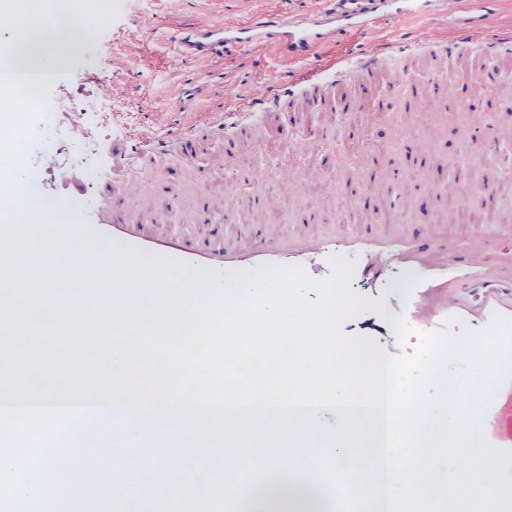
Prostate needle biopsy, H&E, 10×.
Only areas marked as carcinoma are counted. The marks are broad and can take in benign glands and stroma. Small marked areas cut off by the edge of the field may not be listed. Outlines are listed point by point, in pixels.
No carcinoma. Benign prostate.